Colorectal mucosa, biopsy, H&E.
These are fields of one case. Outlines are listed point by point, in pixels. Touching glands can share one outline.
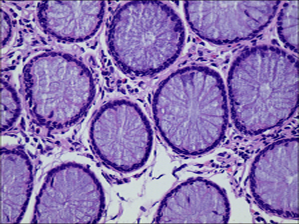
Glands in the picture above:
(0, 9) (0, 46) (1, 46) (9, 36) (10, 23) (6, 13)
(0, 79) (0, 131) (9, 128) (15, 123) (19, 113) (20, 105) (17, 100) (15, 90) (9, 86) (6, 82)
(0, 148) (0, 223) (19, 223) (31, 194) (31, 166) (22, 149)
(49, 51) (33, 57) (23, 73) (32, 121) (51, 129) (75, 122) (91, 101) (94, 89) (92, 76) (81, 61) (70, 54)
(88, 166) (68, 162) (48, 171) (36, 197) (32, 223) (98, 222) (104, 211) (104, 197)
(39, 7) (39, 22) (44, 31) (64, 43) (83, 41) (92, 36) (103, 15) (102, 0) (42, 0)
(110, 101) (92, 120) (92, 143) (106, 163) (118, 170) (136, 170) (148, 157) (152, 130) (135, 103)
(129, 0) (115, 12) (111, 22) (110, 49) (122, 72) (151, 74) (176, 58) (183, 26) (178, 16) (159, 0)
(208, 67) (178, 70) (166, 78) (155, 93) (152, 109) (156, 125) (178, 153) (205, 153) (224, 139) (227, 114) (223, 81)
(153, 223) (227, 223) (228, 200) (224, 190) (213, 182) (189, 177) (166, 195)
(185, 9) (192, 29) (203, 39) (234, 42) (252, 38) (265, 26) (279, 0) (186, 0)
(279, 48) (256, 45) (240, 54) (231, 67) (233, 121) (246, 135) (281, 124) (298, 107) (298, 58)
(282, 139) (255, 158) (251, 189) (261, 208) (283, 218) (298, 219) (298, 138)
(286, 0) (278, 16) (278, 34) (284, 43) (298, 52) (298, 0)
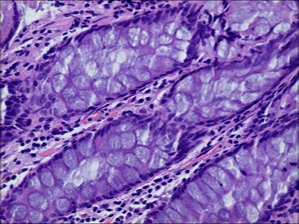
Glands in the picture above:
(14, 0) (0, 0) (0, 47) (13, 35) (19, 22)
(298, 0) (166, 5) (69, 38) (32, 83) (1, 82) (3, 146) (38, 117) (90, 113) (187, 66) (210, 35) (251, 44) (239, 61) (215, 60) (185, 74) (153, 115) (123, 112) (31, 169) (0, 203) (0, 223) (60, 223) (76, 208) (170, 167) (207, 131) (254, 103) (261, 109) (246, 142) (201, 164) (144, 223) (269, 223) (298, 189) (298, 111) (273, 115) (298, 80)
Impression: normal mucosa.